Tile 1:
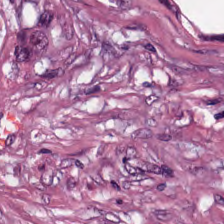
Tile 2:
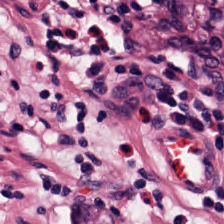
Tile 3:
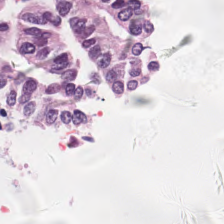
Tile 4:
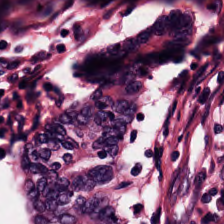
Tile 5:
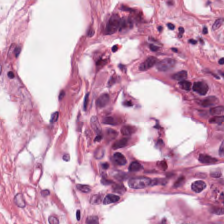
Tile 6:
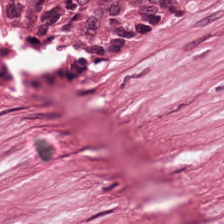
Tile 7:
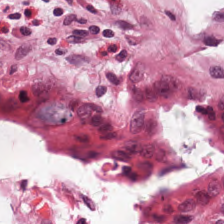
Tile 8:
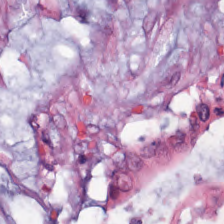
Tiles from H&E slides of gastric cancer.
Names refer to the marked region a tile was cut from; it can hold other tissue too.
Tile 1: stroma.
Tile 2: stroma.
Tile 3: tumor epithelium.
Tile 4: tumor epithelium.
Tile 5: tumor epithelium.
Tile 6: stroma.
Tile 7: tumor epithelium.
Tile 8: mucus.